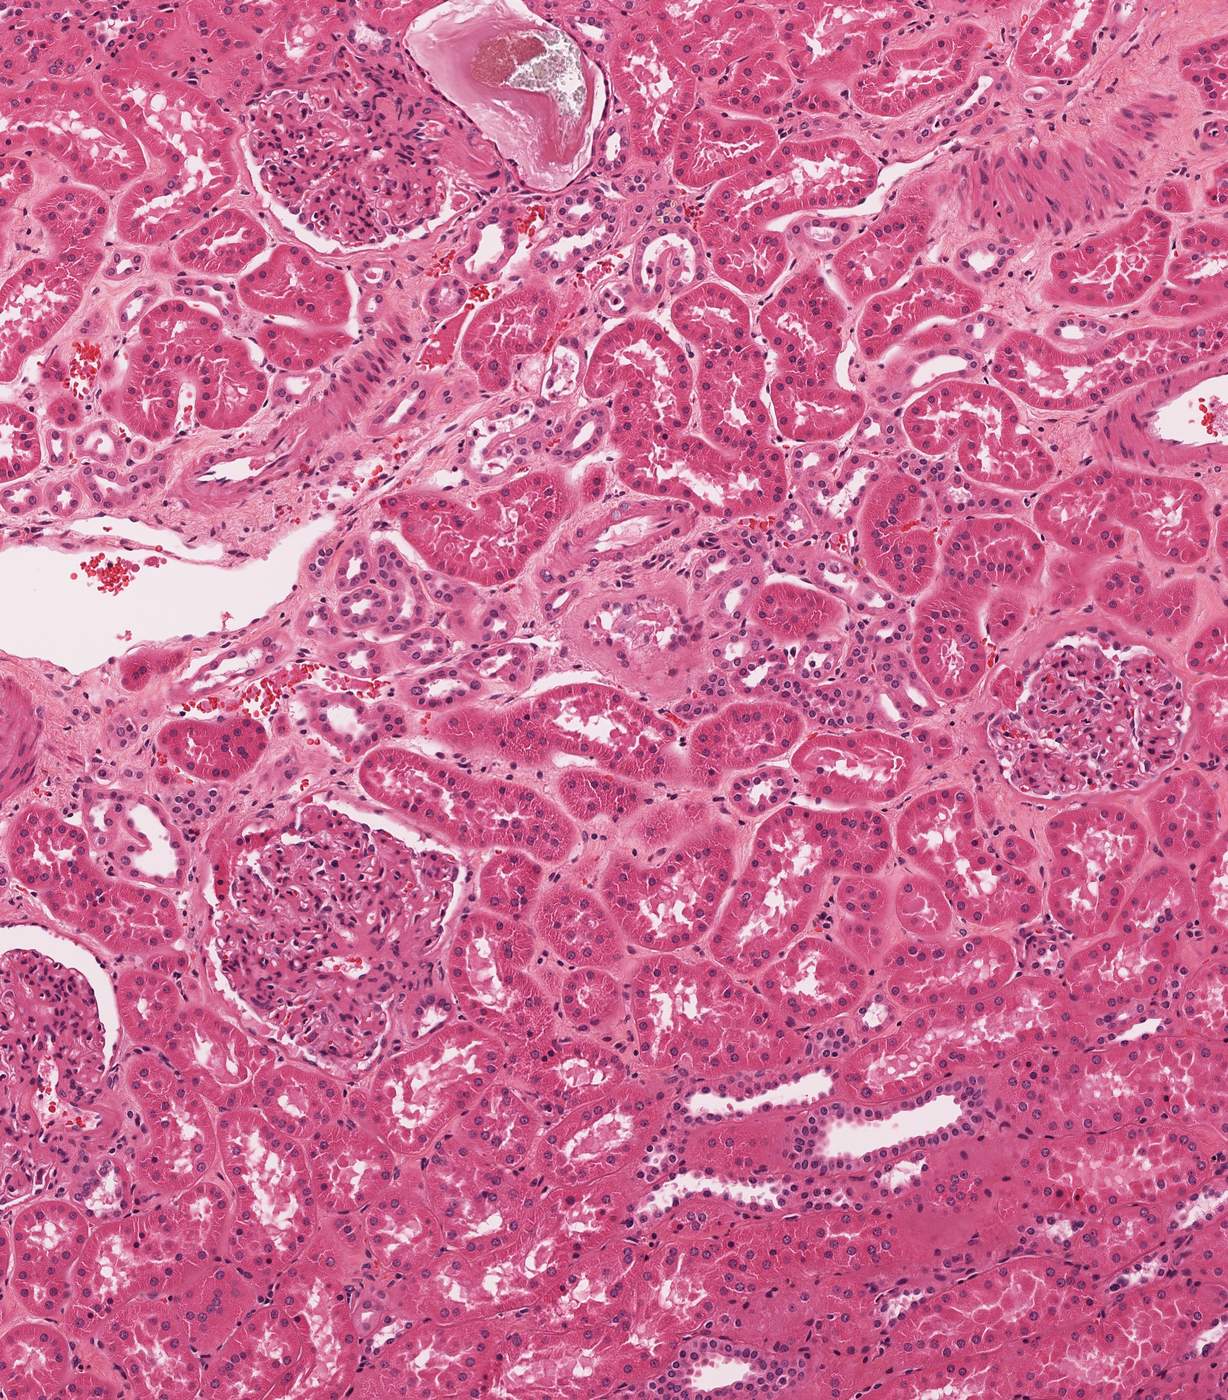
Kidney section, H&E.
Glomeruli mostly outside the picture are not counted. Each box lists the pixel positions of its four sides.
4 glomeruli, none sclerotic.
Non-sclerosed:
- left=0, top=911, right=129, bottom=1222 (cut by the edge)
- left=198, top=783, right=477, bottom=1079
- left=237, top=75, right=460, bottom=257
- left=980, top=627, right=1197, bottom=806